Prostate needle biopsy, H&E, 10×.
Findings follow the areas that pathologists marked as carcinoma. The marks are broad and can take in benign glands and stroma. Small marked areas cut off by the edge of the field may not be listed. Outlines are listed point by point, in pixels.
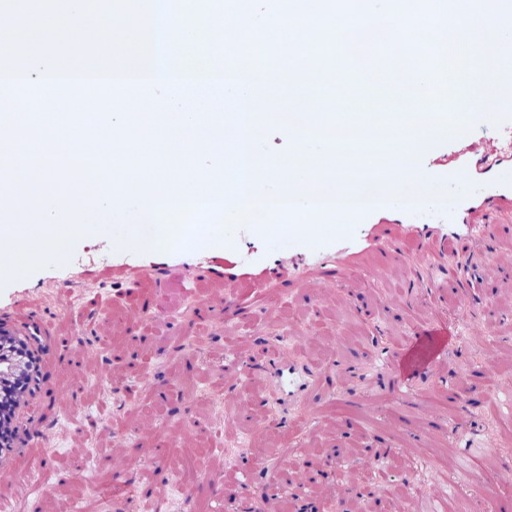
No carcinoma. Benign prostate.